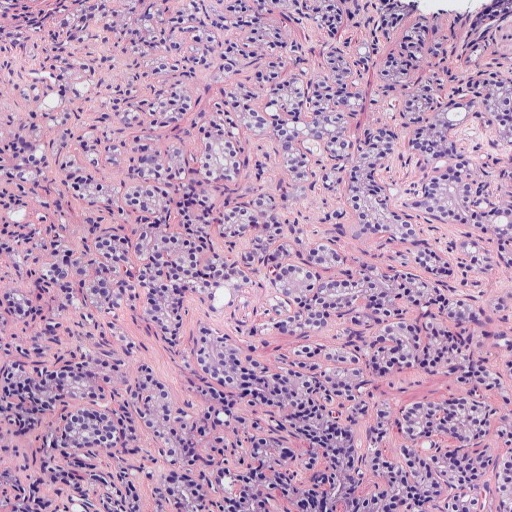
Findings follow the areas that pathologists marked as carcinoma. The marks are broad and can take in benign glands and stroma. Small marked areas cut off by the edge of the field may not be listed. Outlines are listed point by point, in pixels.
Prostate needle biopsy, H&E, 10×.
Diagnosis: prostatic adenocarcinoma
Gleason pattern 4: nearly all of the tissue
Pattern 4:
0,0 0,511 511,511 511,32 330,0